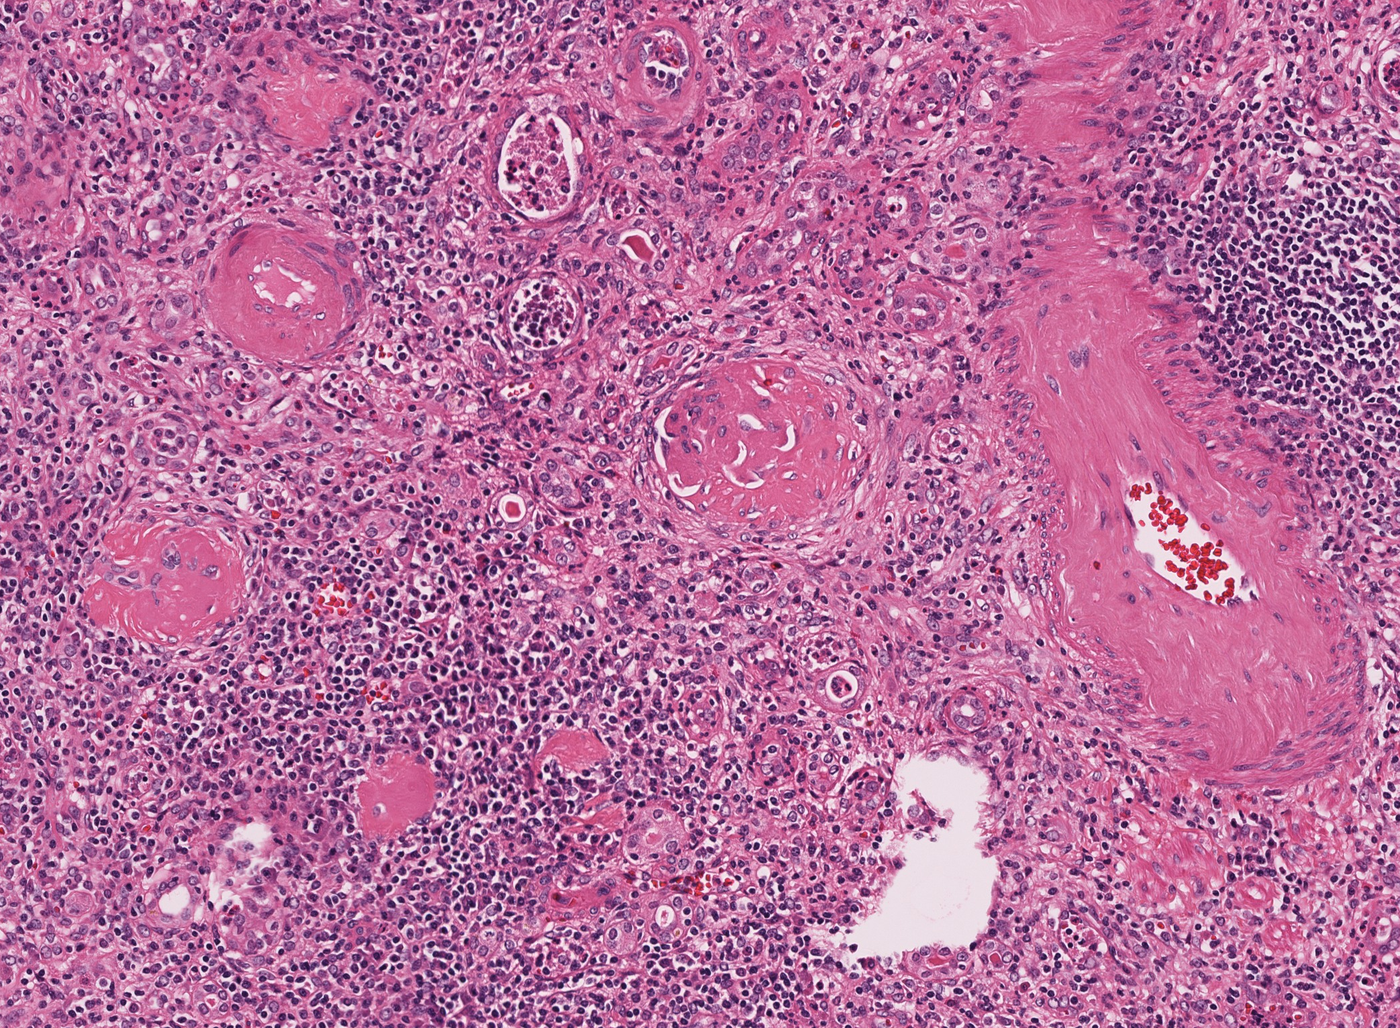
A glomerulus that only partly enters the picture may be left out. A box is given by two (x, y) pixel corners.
Renal histology.
7 glomeruli: 2 non-sclerosed and 5 sclerotic.
Non-sclerosed:
- (486, 95)-(586, 229)
- (494, 268)-(585, 357)
Sclerotic:
- (70, 516)-(252, 659)
- (203, 222)-(373, 382)
- (260, 52)-(369, 155)
- (339, 742)-(449, 842)
- (650, 353)-(889, 549)